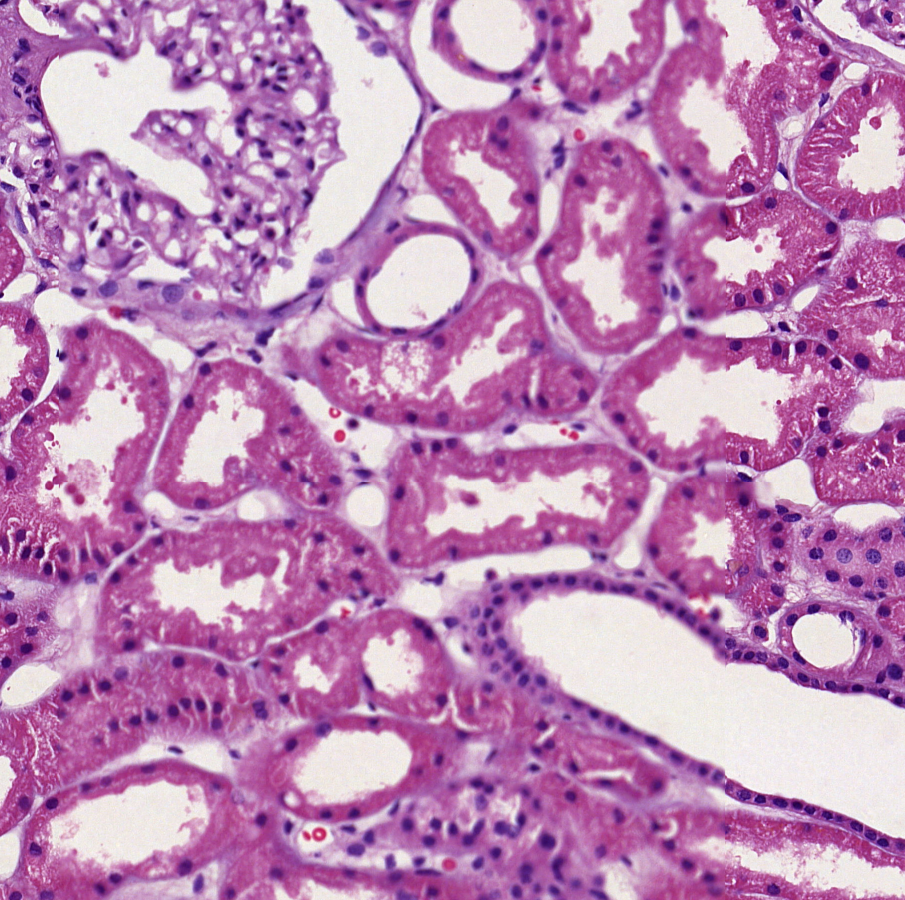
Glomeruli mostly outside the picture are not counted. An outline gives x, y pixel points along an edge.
Kidney tissue section.
One normal glomerulus.
Normal:
- 11,2 0,31 0,192 13,227 70,289 143,316 225,326 301,300 412,176 431,98 377,0 (cut by the edge)